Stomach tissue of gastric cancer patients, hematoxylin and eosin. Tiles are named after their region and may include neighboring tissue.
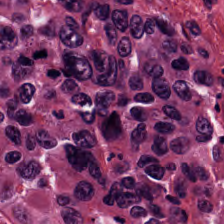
Region of tumor epithelium.
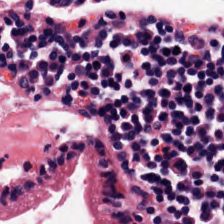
Region of lymphocyte aggregate.
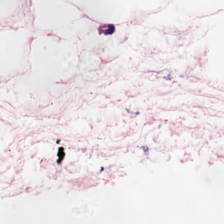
Region of mucus.
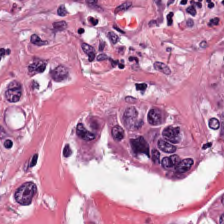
Region of tumor epithelium.